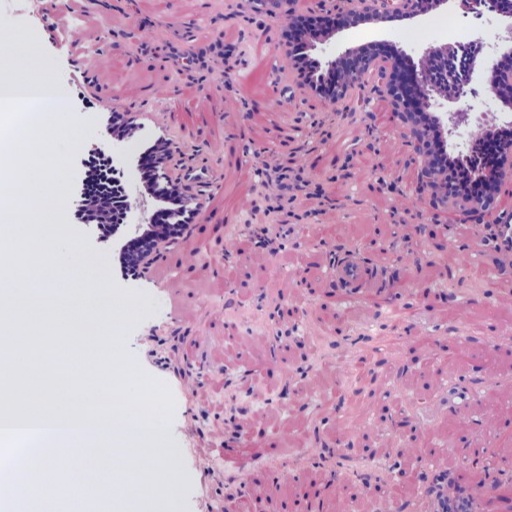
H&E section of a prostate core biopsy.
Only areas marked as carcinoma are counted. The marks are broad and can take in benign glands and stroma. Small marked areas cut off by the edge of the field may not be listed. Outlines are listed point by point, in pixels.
No carcinoma. Benign prostate.